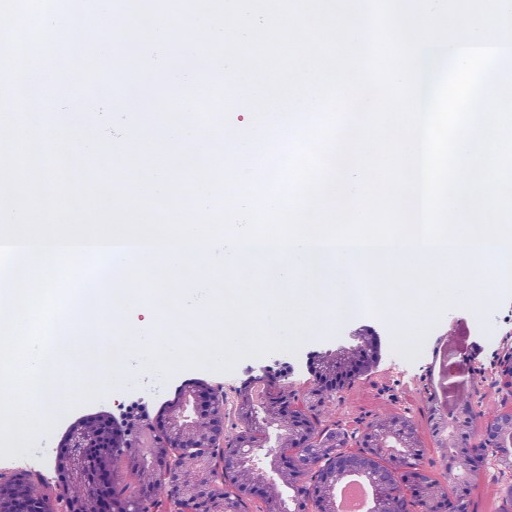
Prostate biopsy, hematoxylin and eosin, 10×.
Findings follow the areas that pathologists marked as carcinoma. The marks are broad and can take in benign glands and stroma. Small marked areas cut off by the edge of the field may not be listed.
Diagnosis: adenocarcinoma
Gleason pattern 3: about 85% of the tissue